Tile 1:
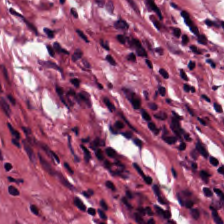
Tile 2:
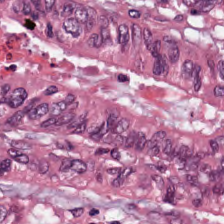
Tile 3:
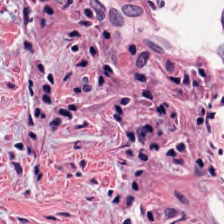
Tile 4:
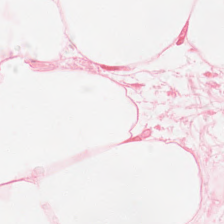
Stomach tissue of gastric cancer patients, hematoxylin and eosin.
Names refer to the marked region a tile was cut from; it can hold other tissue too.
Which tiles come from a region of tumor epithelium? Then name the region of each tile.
Tile 2.
Tile 1: stroma.
Tile 2: tumor epithelium.
Tile 3: stroma.
Tile 4: adipose tissue.